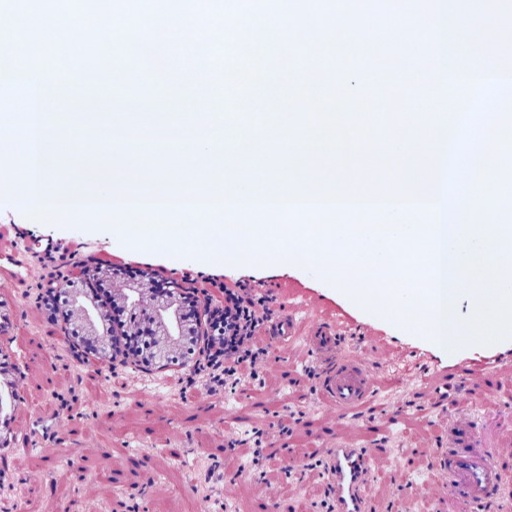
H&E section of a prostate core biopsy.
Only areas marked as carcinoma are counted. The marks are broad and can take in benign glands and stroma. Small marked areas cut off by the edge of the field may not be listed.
No carcinoma. Benign prostate.